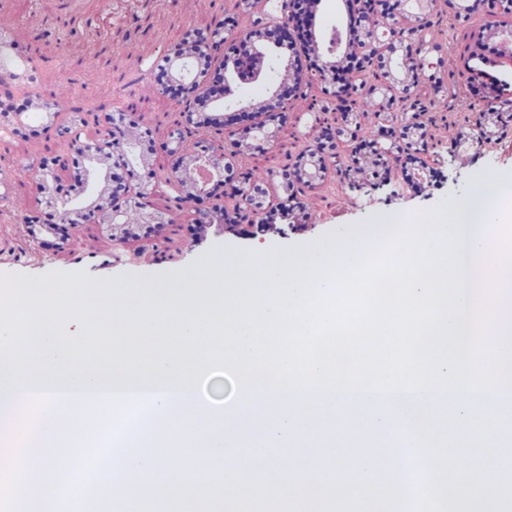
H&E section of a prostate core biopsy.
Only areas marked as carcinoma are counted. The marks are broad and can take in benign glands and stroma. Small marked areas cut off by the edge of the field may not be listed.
Diagnosis: adenocarcinoma
Gleason pattern 4: about 70% of the tissue